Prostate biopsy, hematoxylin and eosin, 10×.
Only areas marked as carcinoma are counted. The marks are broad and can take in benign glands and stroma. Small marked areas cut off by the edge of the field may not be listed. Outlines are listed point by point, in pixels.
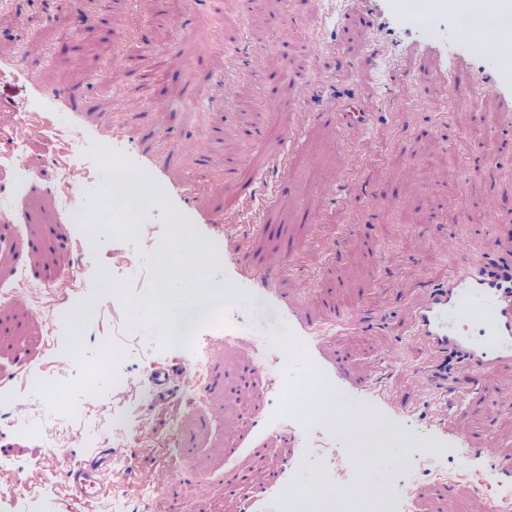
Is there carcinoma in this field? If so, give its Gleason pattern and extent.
No carcinoma. Benign prostate.